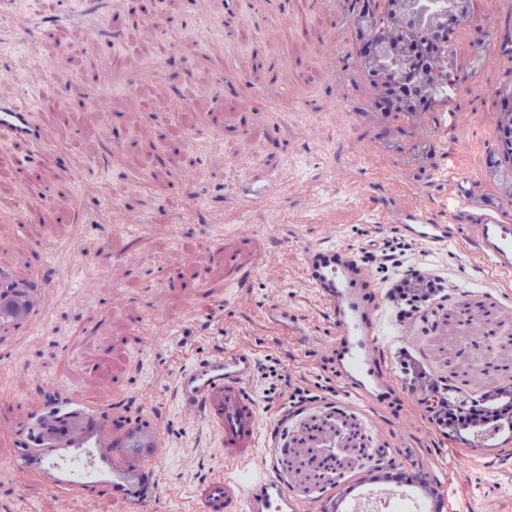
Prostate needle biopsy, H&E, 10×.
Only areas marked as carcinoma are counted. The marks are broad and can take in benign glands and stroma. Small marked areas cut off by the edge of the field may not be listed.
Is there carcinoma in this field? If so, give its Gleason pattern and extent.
Yes: adenocarcinoma of the prostate, Gleason pattern 4.
Pattern 4 in about 15% of the tissue.